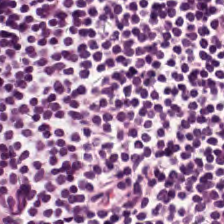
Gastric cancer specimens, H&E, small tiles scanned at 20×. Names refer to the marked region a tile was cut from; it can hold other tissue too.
Lymphocyte aggregate.
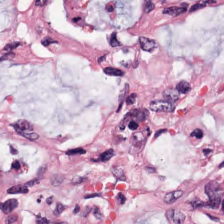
Mucin.
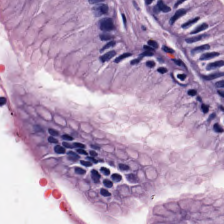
Normal gastric mucosa.
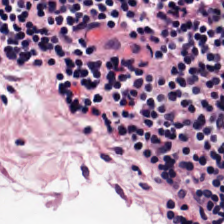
Lymphocyte aggregate.
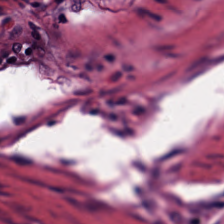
Smooth muscle.
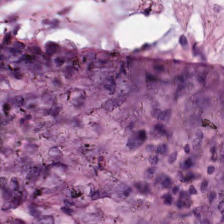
Tumor epithelium.